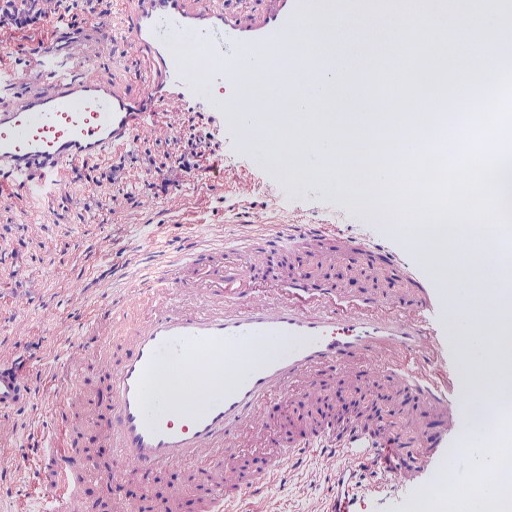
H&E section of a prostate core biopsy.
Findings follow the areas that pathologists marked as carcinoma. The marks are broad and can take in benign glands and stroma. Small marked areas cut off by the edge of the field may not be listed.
Diagnosis: prostatic adenocarcinoma
Gleason pattern 5: about 15% of the tissue